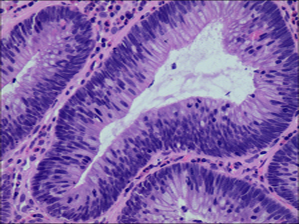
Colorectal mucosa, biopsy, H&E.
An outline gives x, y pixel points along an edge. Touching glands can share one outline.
The findings are those of low-grade dysplasia (intraepithelial neoplasia).
Glands:
85,15 65,6 46,8 0,39 0,155 31,130 56,91 84,64 95,44
0,178 0,223 7,223 8,197 12,184
275,3 171,0 132,27 59,111 37,198 96,217 153,150 241,155 277,136 298,107 298,56
119,221 298,223 298,217 261,193 255,184 223,178 195,162 166,166 139,183
298,134 276,152 268,169 268,179 276,192 298,209